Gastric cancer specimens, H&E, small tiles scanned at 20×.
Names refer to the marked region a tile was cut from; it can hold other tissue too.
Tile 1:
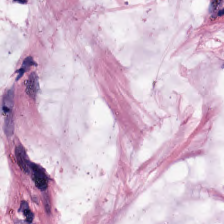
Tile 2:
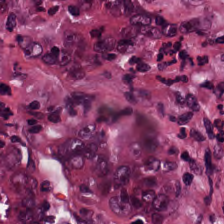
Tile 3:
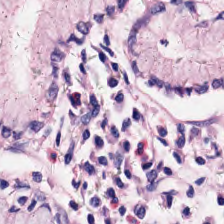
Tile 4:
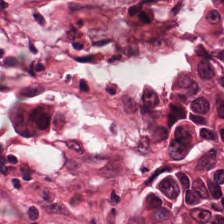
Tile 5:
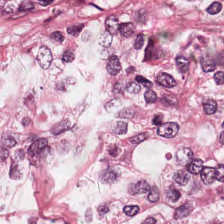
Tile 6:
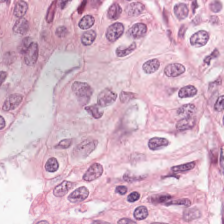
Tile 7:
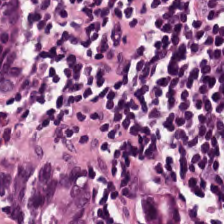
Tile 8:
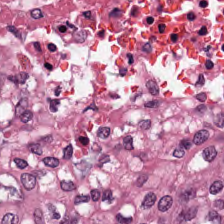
Tile 1: mucin.
Tile 2: tumor epithelium.
Tile 3: normal gastric mucosa.
Tile 4: tumor epithelium.
Tile 5: tumor epithelium.
Tile 6: tumor epithelium.
Tile 7: lymphocyte aggregate.
Tile 8: tumor epithelium.